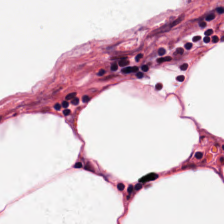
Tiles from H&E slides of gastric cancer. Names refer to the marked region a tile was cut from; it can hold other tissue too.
Tissue type: adipose tissue.
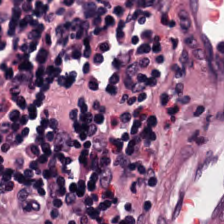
Tissue type: lymphocyte aggregate.
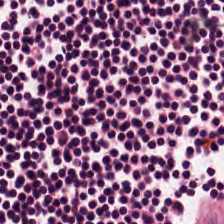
Tissue type: lymphocyte aggregate.
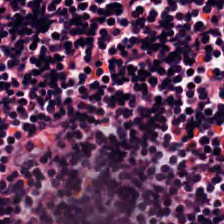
Tissue type: lymphocyte aggregate.
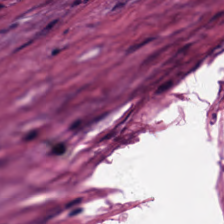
Tissue type: smooth muscle.
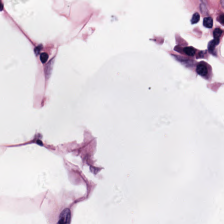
Tissue type: adipose tissue.